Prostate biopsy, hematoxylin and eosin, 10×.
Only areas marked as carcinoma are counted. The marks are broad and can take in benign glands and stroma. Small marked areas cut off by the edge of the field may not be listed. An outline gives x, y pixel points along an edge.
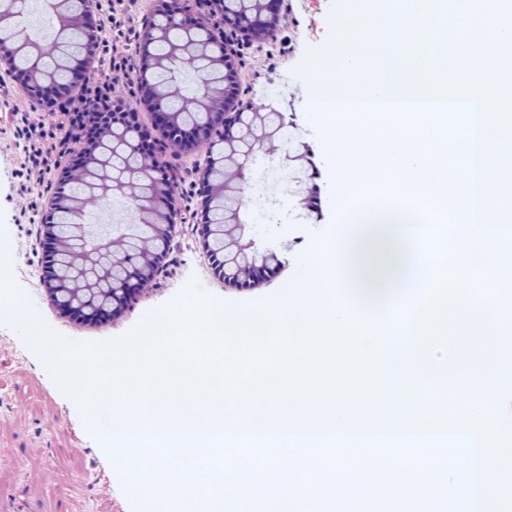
No carcinoma. Benign prostate.